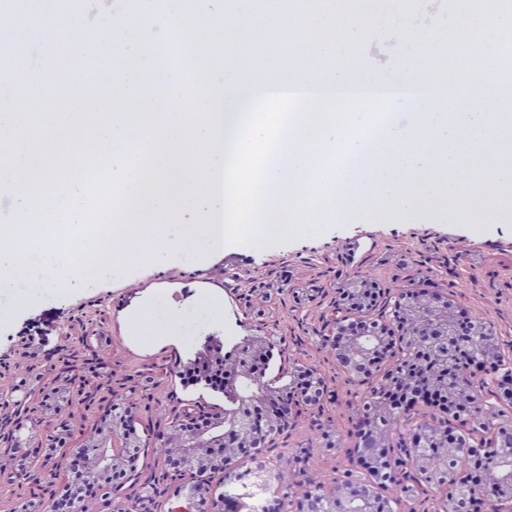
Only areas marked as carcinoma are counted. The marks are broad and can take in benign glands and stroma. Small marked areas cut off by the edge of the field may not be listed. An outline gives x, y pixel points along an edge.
Prostate needle biopsy, H&E, 10×.
Diagnosis: prostatic adenocarcinoma
Gleason pattern 4: about 80% of the tissue
No cribriform glands.
Pattern 4:
(511, 269) (330, 255) (228, 304) (258, 353) (214, 340) (156, 389) (85, 313) (0, 420) (0, 511) (511, 511)